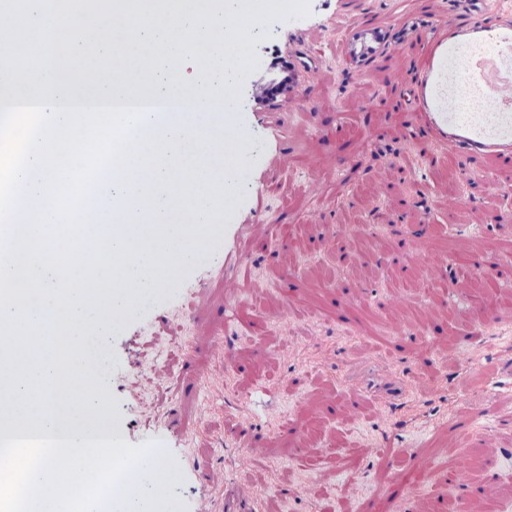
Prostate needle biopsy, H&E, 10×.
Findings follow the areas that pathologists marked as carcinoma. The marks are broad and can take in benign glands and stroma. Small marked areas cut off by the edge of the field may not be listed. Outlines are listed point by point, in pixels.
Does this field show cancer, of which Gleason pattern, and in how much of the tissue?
No carcinoma. Benign prostate.